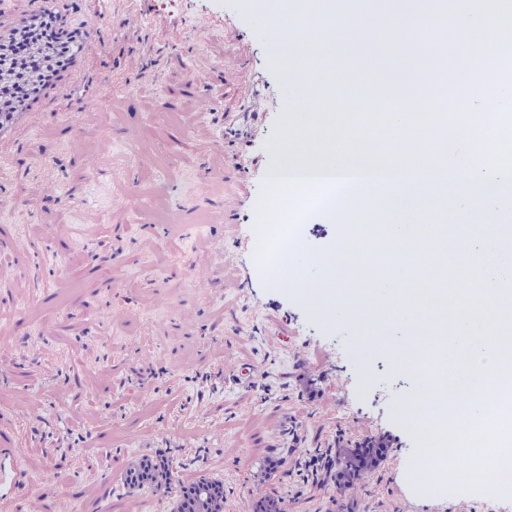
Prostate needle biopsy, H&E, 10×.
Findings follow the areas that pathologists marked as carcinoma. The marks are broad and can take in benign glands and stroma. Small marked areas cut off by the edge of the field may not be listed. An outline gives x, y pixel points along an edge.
Prostatic adenocarcinoma, Gleason pattern 4 in about 10% of the tissue.
Pattern 4:
(397, 439) (394, 431) (389, 430) (369, 437) (349, 433) (338, 421) (336, 428) (340, 430) (332, 440) (328, 439) (332, 426) (323, 415) (323, 399) (330, 390) (322, 357) (315, 352) (290, 363) (287, 371) (275, 374) (278, 380) (285, 377) (292, 380) (305, 403) (286, 454) (254, 451) (237, 474) (187, 476) (177, 468) (170, 447) (158, 444) (122, 465) (118, 486) (134, 493) (151, 486) (154, 497) (158, 493) (174, 496) (175, 505) (168, 511) (224, 511) (230, 500) (230, 483) (247, 479) (260, 488) (251, 511) (363, 511) (364, 500) (352, 497) (350, 491) (364, 477) (374, 476) (394, 451) (395, 461)